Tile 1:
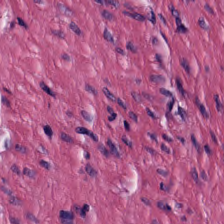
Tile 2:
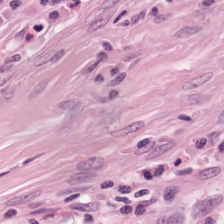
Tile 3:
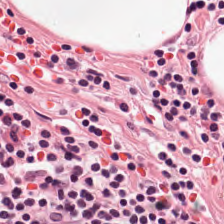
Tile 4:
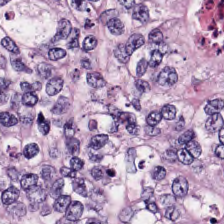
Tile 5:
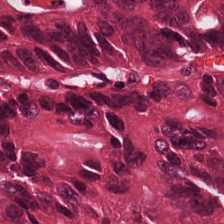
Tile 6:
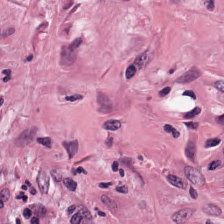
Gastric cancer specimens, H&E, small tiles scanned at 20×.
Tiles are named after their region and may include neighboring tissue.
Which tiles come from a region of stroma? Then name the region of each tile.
Tiles 2 and 6.
Tile 1: muscle.
Tile 2: stroma.
Tile 3: lymphocyte aggregate.
Tile 4: tumor epithelium.
Tile 5: tumor epithelium.
Tile 6: stroma.